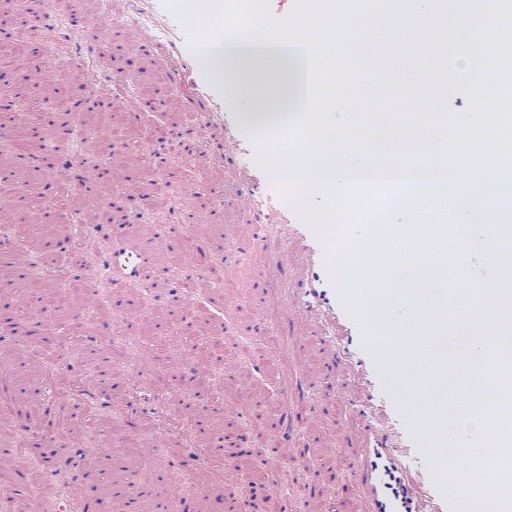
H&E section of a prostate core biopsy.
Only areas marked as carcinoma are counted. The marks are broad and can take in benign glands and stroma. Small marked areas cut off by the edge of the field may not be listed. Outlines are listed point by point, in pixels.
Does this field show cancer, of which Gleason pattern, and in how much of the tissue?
Benign prostatic tissue; no carcinoma.